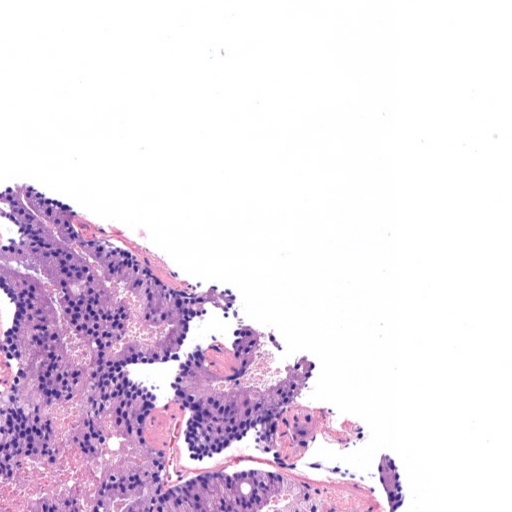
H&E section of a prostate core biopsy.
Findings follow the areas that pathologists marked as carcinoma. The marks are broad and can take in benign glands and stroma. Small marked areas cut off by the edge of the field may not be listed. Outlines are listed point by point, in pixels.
Prostatic adenocarcinoma, Gleason pattern 4 in about 65% of the tissue.
Pattern 4:
(5, 189) (28, 248) (0, 251) (0, 511) (300, 511) (268, 465) (196, 477) (184, 412) (118, 383) (118, 367) (188, 355) (180, 293) (68, 201)